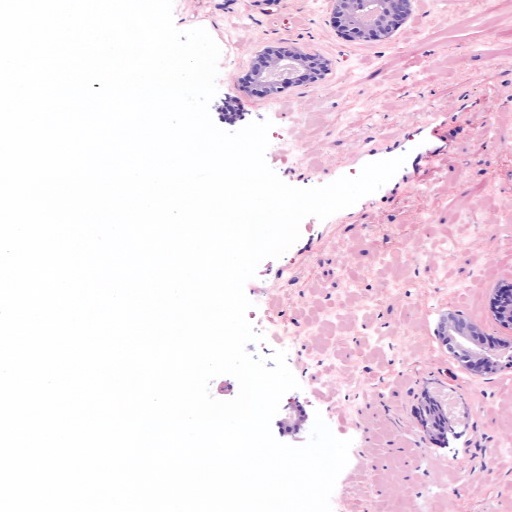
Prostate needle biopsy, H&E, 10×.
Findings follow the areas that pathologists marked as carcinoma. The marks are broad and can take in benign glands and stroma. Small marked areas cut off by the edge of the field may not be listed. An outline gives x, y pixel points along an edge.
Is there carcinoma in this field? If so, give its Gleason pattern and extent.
Yes: adenocarcinoma, Gleason pattern 3.
Pattern 3 in about 5% of the tissue.
Pattern 3:
412,0 336,0 314,38 298,45 259,49 236,73 234,85 248,98 264,100 320,83 363,45 407,23